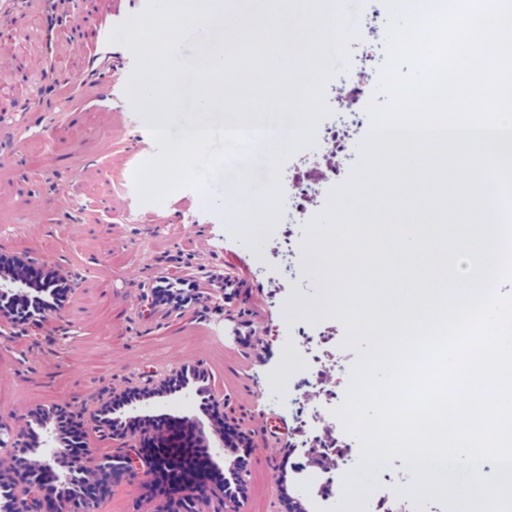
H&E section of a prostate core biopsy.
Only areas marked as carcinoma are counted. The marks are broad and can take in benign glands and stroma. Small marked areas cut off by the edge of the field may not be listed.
Benign prostatic tissue; no carcinoma.